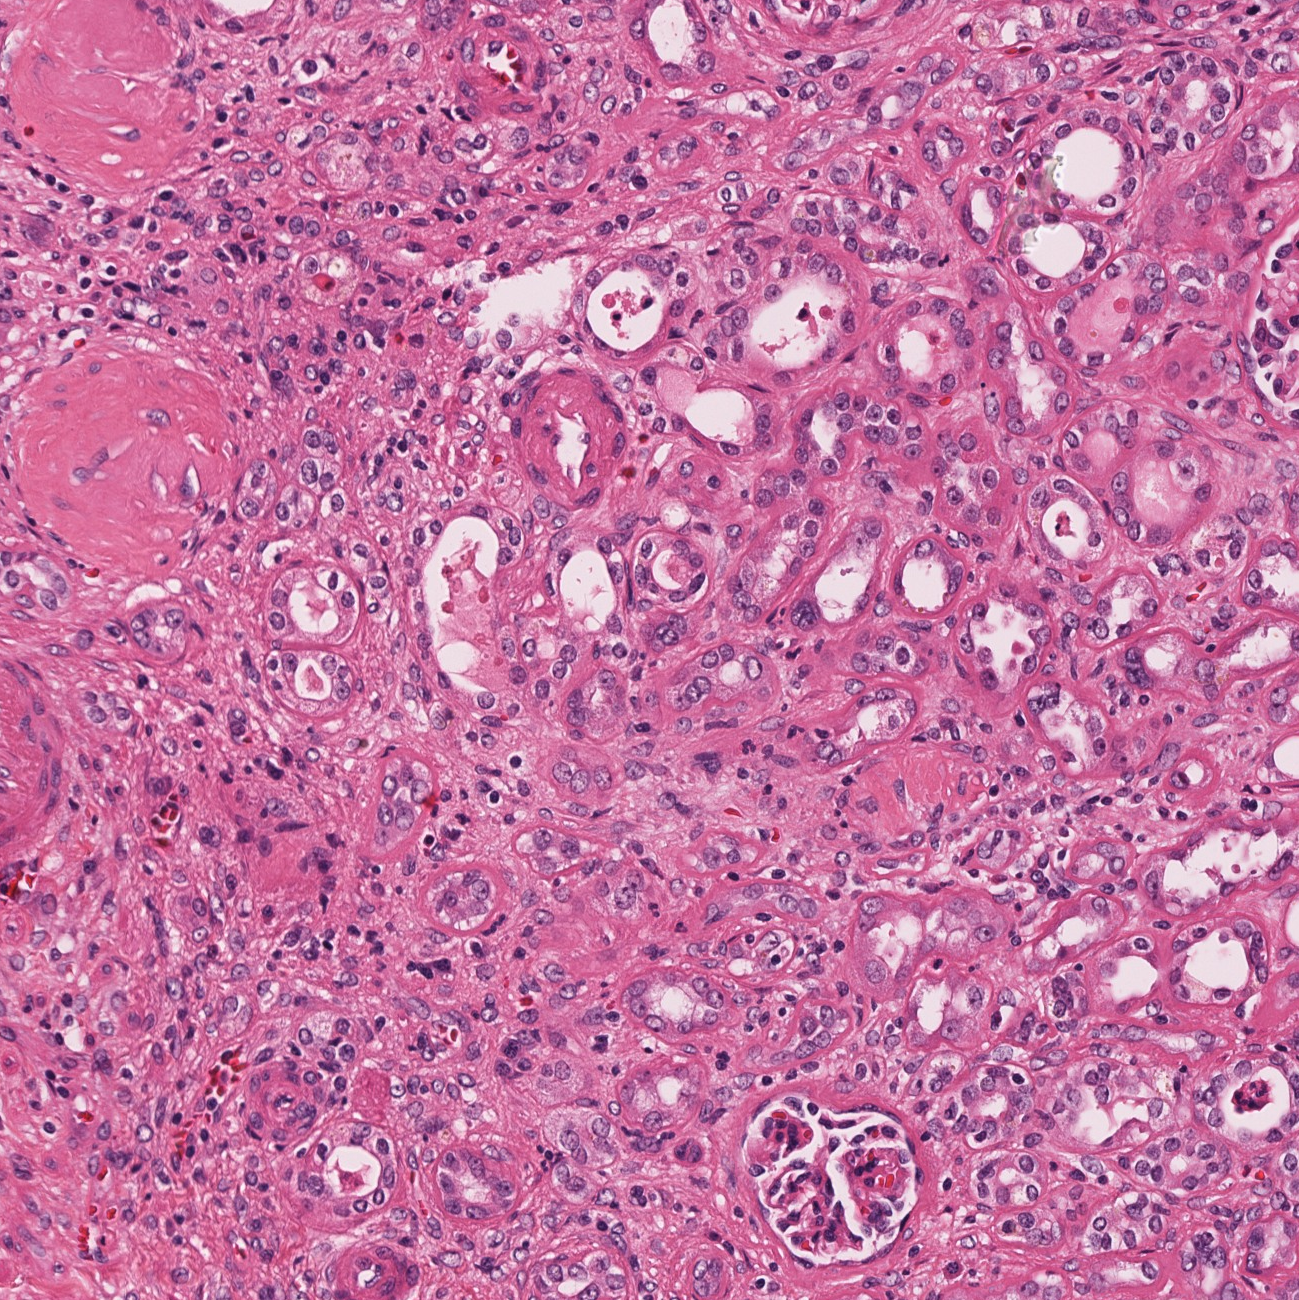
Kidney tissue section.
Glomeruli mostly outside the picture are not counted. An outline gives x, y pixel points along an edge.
Sclerosed glomerulus: 18,0 0,27 5,159 89,201 183,194 213,106 188,43 143,0 (cut by the edge)
Sclerosed glomerulus: 156,333 31,370 0,418 0,484 28,531 110,578 200,545 253,469 239,375 (cut by the edge)
Normal glomerulus: 755,1084 727,1175 774,1250 872,1267 934,1198 913,1107 845,1105
3 glomeruli: 1 normal and 2 sclerosed.